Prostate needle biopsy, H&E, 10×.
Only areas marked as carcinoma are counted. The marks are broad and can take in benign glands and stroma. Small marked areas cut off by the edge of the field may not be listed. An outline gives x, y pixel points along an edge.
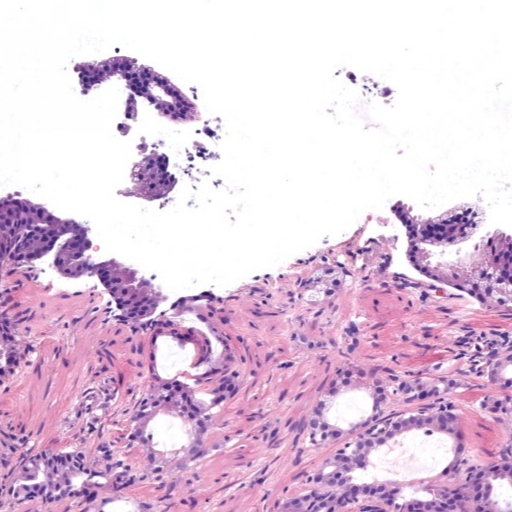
Adenocarcinoma, Gleason pattern 4 in under 5% of the tissue.
Pattern 4:
(511, 351) (499, 356) (489, 365) (490, 389) (477, 400) (474, 409) (478, 420) (488, 426) (497, 426) (507, 435) (499, 454) (501, 461) (511, 464)